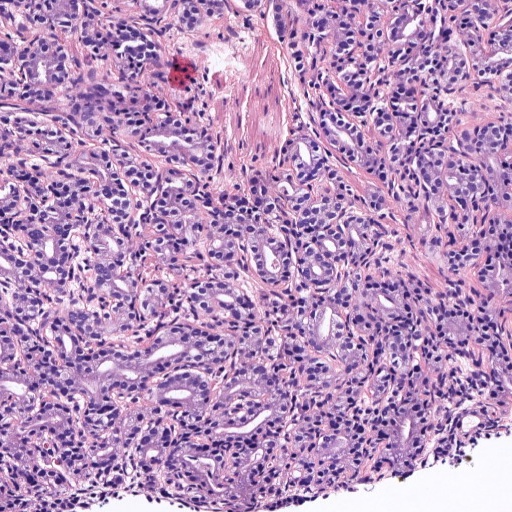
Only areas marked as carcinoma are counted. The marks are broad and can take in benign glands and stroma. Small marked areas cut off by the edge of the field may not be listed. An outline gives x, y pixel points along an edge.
Prostate tissue from a needle core, H&E.
Adenocarcinoma, Gleason pattern 4 in nearly all of the tissue.
Pattern 4:
0,0 0,511 99,487 243,510 276,465 315,494 511,429 511,0 224,0 295,111 245,188 251,244 222,132 141,87 172,0